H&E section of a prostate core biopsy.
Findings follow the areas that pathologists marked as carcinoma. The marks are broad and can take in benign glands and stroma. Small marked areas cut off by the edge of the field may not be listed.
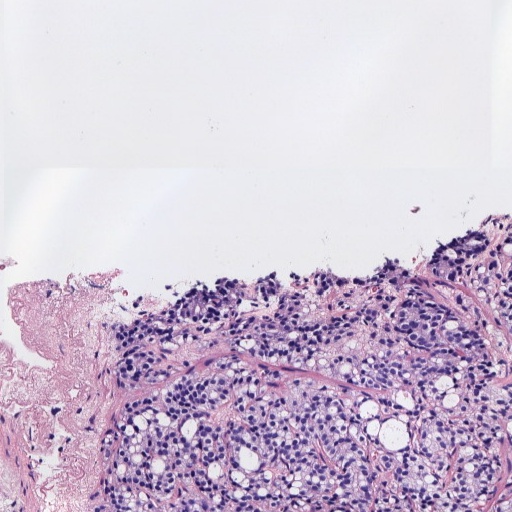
Diagnosis: prostatic adenocarcinoma
Gleason pattern 4: about 75% of the tissue
No cribriform glands.